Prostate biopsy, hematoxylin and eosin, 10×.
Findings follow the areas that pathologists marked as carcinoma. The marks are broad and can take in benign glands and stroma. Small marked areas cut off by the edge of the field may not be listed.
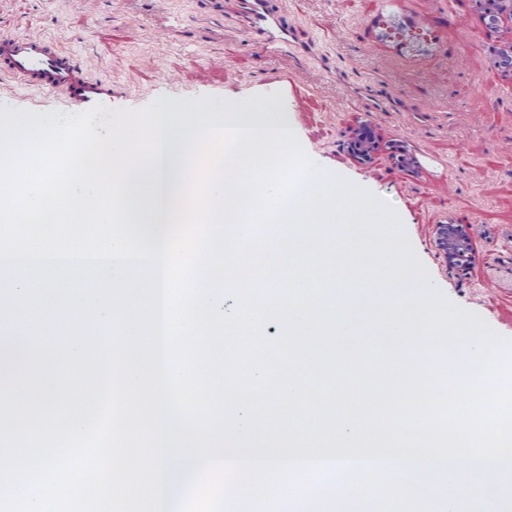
Prostatic adenocarcinoma, Gleason pattern 4 in about 25% of the tissue.
Cribriform pattern: absent.